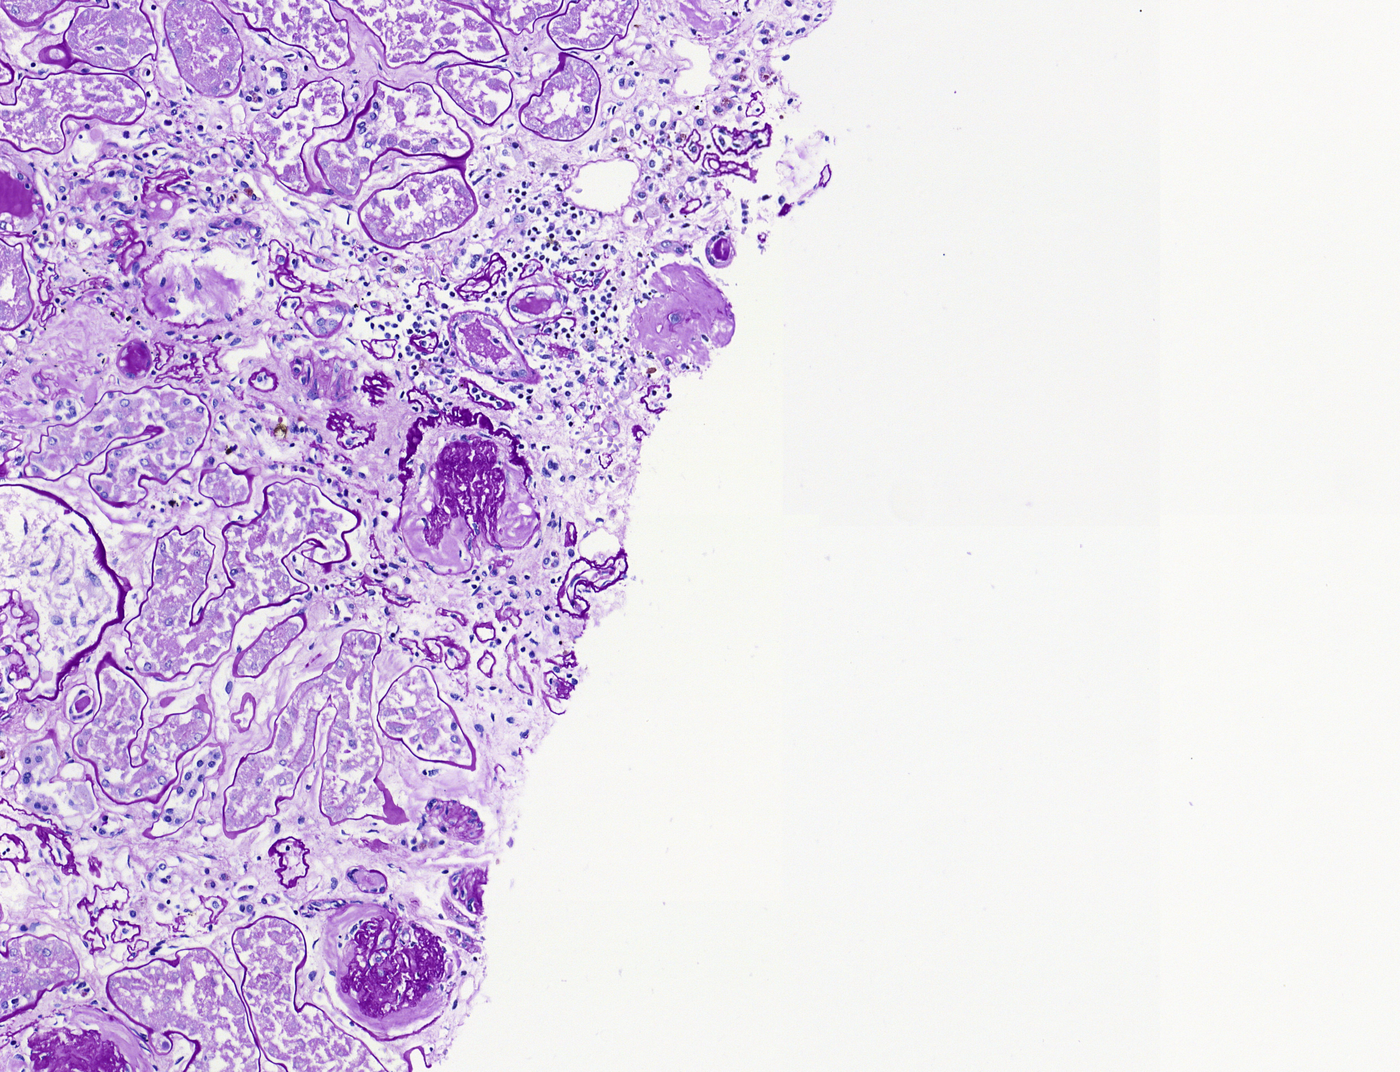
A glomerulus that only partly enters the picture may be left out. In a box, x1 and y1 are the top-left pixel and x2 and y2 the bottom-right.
Section of human kidney stained with PAS.
3 glomeruli: 1 non-sclerosed and 2 sclerotic.
Non-sclerosed:
- x1=0 y1=485 x2=122 y2=714 (cut by the edge)
Sclerotic:
- x1=318 y1=899 x2=461 y2=1028
- x1=406 y1=418 x2=535 y2=570